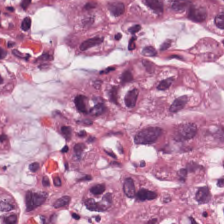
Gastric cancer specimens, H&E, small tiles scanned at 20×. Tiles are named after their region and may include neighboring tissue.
Tissue class: tumor epithelium.
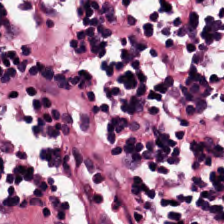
Tissue class: lymphocyte aggregate.